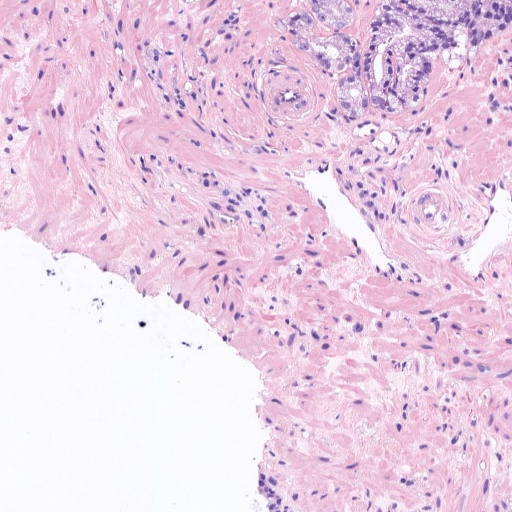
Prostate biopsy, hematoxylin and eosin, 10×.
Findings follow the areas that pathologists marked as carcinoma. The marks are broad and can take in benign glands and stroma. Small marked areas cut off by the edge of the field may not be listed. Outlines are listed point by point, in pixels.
Prostatic adenocarcinoma, Gleason pattern 3 in about 10% of the tissue.
Pattern 3:
161,0 184,10 264,21 291,35 315,62 341,113 361,120 351,125 388,105 424,116 446,96 471,53 511,39 511,0